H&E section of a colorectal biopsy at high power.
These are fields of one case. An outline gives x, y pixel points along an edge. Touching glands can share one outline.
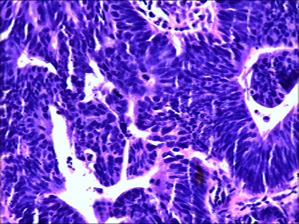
Tumor in the picture above:
0,0 0,189 19,223 210,223 208,172 172,152 189,145 253,192 298,169 298,0 215,0 224,41 183,34 178,55 128,0
277,207 267,207 257,212 249,212 229,223 286,223
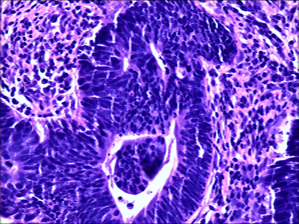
Tumor in the picture above:
227,31 192,0 138,0 91,42 98,65 80,61 87,131 51,120 39,142 0,103 0,223 183,223 211,149 199,58 231,62
298,120 293,123 287,147 291,157 268,166 268,175 259,178 263,186 270,185 275,191 275,223 298,223
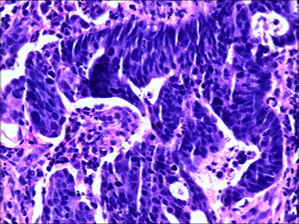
Tumor in the picture above:
289,0 218,0 215,12 197,20 159,23 156,31 131,21 62,42 48,62 38,52 27,56 30,119 46,136 58,135 64,121 59,91 71,101 121,97 150,115 162,146 142,143 102,166 109,223 214,223 188,167 193,155 206,155 219,117 262,154 222,190 222,202 233,204 273,182 282,138 261,99 270,89 277,48 298,39 298,13
55,172 50,178 42,223 95,223 92,210 75,198 72,176 66,169
Impression: colorectal adenocarcinoma.